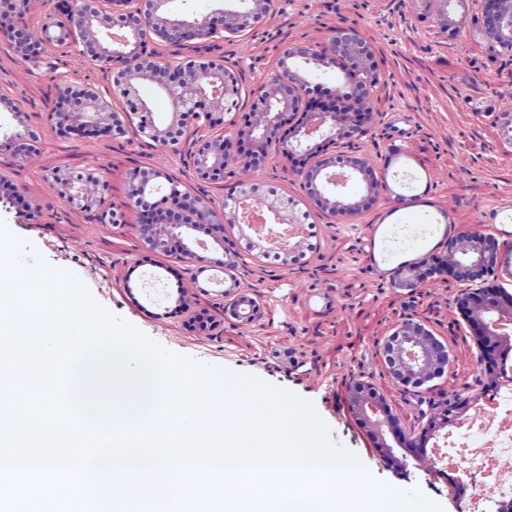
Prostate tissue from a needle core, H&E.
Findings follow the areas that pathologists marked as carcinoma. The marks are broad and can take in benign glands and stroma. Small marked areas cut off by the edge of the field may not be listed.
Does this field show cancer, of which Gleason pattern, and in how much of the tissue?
Yes: adenocarcinoma of the prostate, Gleason pattern 3.
Pattern 3 in about 30% of the tissue.